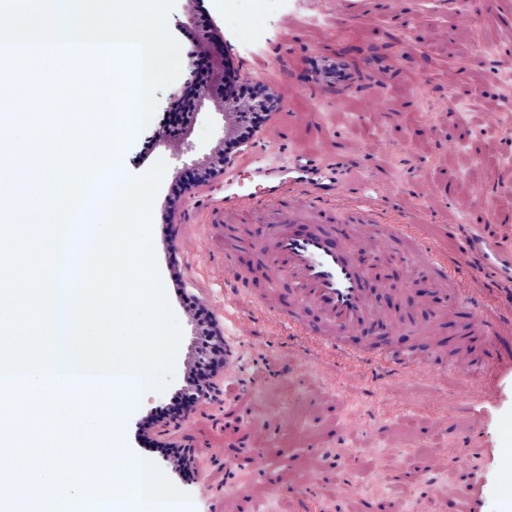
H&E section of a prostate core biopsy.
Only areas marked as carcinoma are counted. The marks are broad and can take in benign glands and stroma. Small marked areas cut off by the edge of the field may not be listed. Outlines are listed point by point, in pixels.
No carcinoma. Benign prostate.